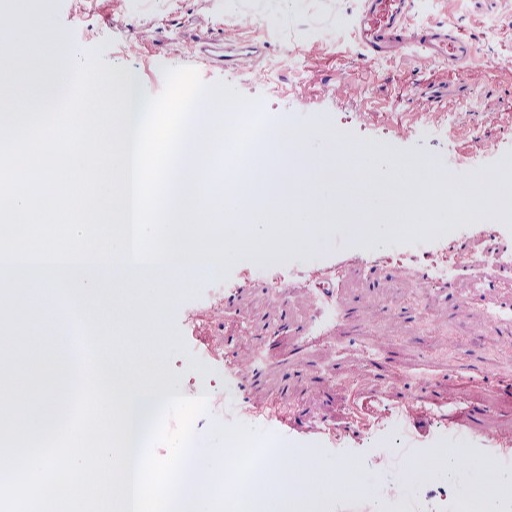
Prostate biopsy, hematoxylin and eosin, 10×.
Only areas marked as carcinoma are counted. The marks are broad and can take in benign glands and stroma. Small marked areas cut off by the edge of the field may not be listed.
Benign prostatic tissue; no carcinoma.